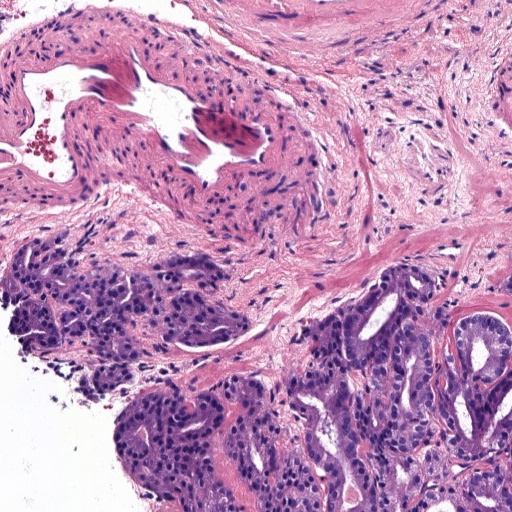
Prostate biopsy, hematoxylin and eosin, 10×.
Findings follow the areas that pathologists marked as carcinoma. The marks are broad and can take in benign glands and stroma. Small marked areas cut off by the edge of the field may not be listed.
Prostatic adenocarcinoma, Gleason pattern 4 in about 30% and pattern 3 in under 5% of the tissue.